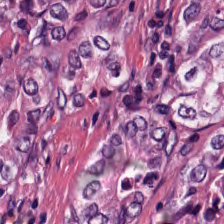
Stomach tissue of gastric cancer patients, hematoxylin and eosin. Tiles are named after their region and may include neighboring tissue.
Tumor epithelium.